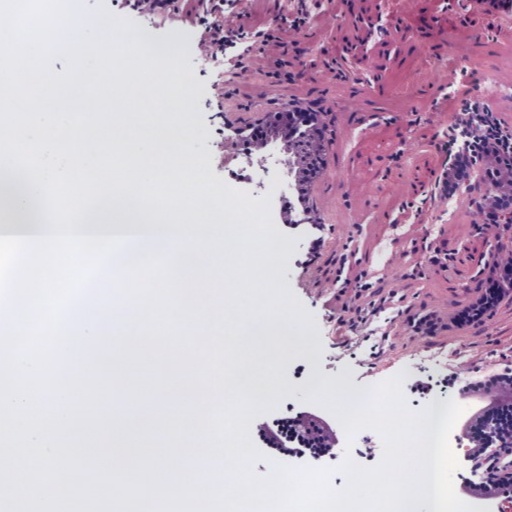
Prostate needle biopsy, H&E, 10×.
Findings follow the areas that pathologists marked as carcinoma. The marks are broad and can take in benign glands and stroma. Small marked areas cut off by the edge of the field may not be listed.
Prostatic adenocarcinoma, Gleason pattern 4 in under 5% of the tissue.
Cribriform pattern: absent.